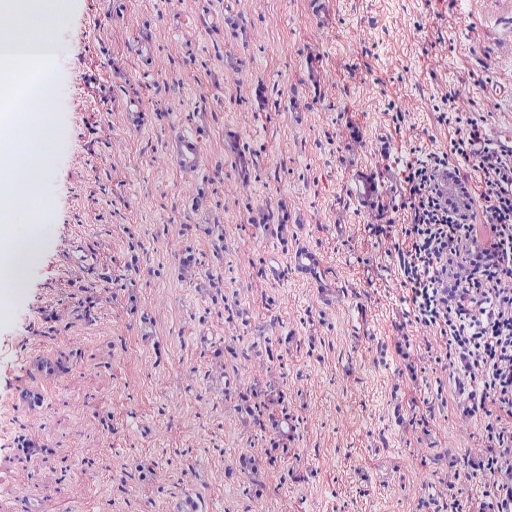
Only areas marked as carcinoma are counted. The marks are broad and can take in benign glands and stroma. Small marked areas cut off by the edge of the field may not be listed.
H&E section of a prostate core biopsy.
Diagnosis: adenocarcinoma
Gleason pattern 5: about 85% of the tissue